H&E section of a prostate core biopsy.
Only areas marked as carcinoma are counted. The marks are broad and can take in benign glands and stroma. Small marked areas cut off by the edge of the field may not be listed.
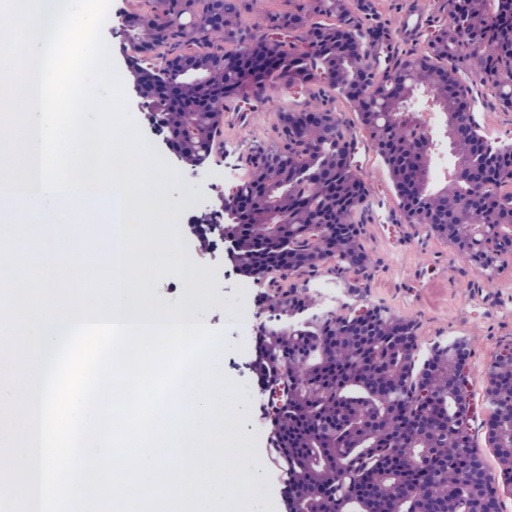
Diagnosis: adenocarcinoma of the prostate
Gleason pattern 4: about 80% of the tissue
There is a cribriform component.